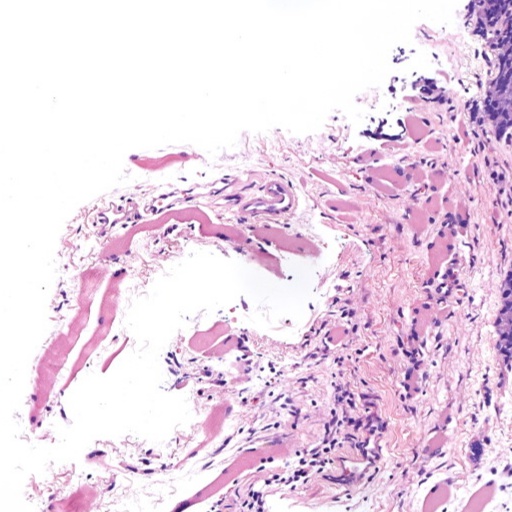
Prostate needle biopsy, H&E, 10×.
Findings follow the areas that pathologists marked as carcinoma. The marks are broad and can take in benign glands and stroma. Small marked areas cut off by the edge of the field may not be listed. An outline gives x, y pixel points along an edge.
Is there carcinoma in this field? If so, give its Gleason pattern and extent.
Yes: adenocarcinoma of the prostate, Gleason pattern 5.
Pattern 5 in under 5% of the tissue.
Pattern 5:
475,0 464,17 464,28 491,68 486,127 495,147 503,140 511,147 511,0
511,255 502,260 497,270 486,317 490,343 495,351 511,354